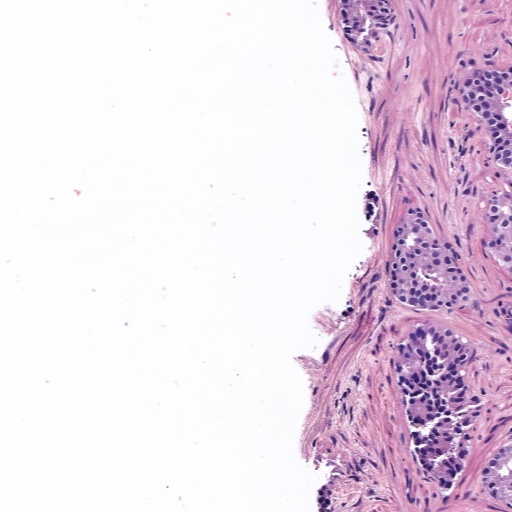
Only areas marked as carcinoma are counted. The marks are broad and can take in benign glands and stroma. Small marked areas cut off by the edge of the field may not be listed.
Prostate needle biopsy, H&E, 10×.
Diagnosis: prostatic adenocarcinoma
Gleason pattern 4: under 5% of the tissue